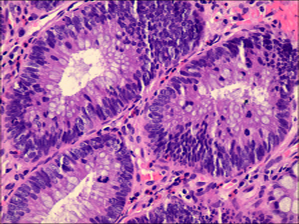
Endoscopic biopsy of the large bowel, hematoxylin and eosin.
Diagnosis: low-grade dysplasia (intraepithelial neoplasia).